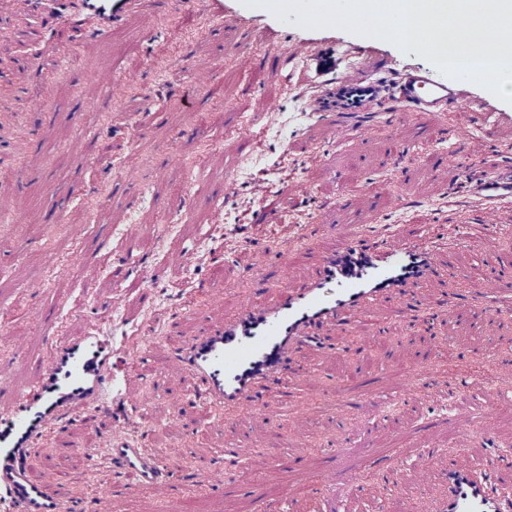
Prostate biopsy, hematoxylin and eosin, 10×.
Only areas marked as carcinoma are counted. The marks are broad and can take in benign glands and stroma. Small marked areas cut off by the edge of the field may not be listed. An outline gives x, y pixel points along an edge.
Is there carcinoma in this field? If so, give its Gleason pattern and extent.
No carcinoma. Benign prostate.